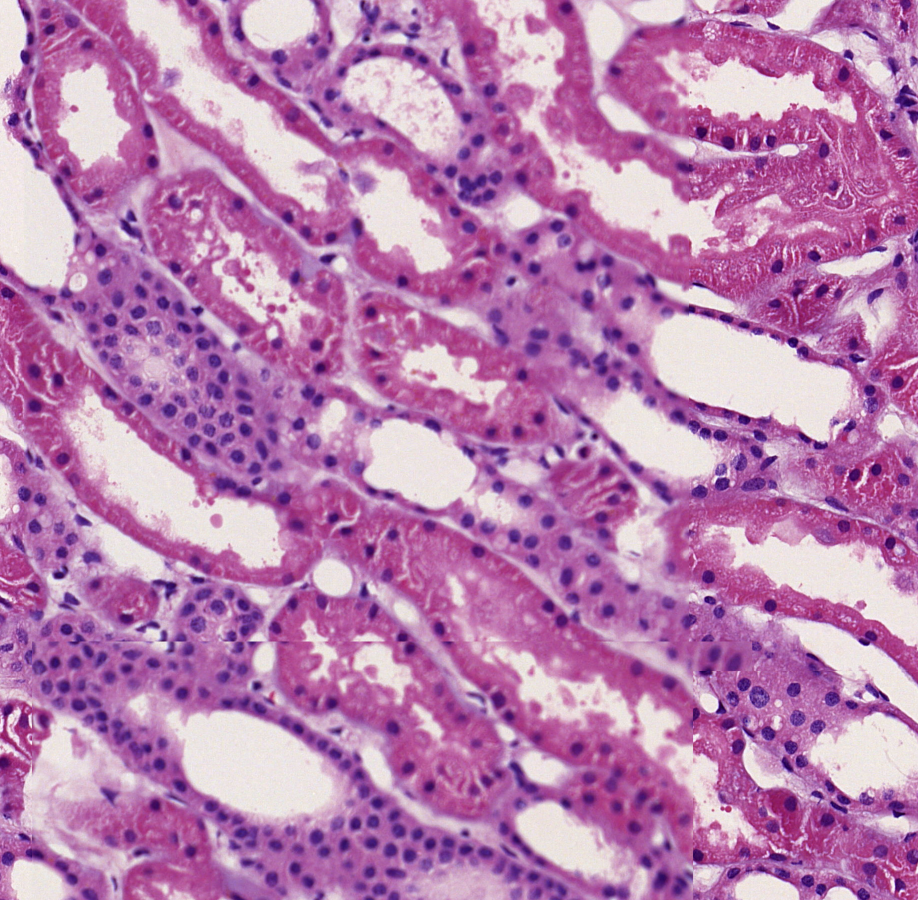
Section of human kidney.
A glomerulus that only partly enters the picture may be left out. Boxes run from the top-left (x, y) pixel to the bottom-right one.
This field holds no glomerulus.